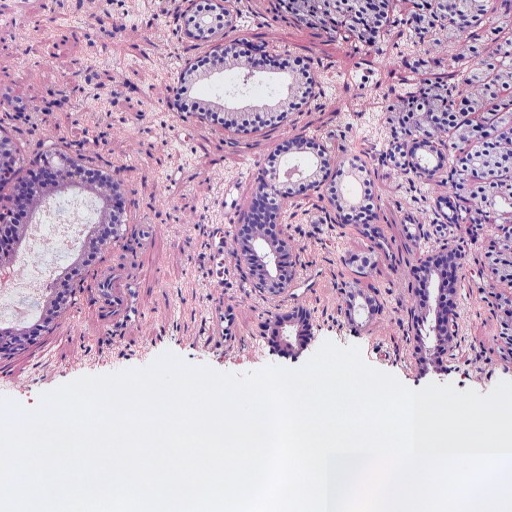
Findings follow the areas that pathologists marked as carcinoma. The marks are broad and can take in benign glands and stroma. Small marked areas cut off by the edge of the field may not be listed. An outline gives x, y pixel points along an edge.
H&E section of a prostate core biopsy.
Adenocarcinoma, Gleason pattern 4 in about 20% of the tissue.
Cribriform pattern: absent.
Pattern 4:
263,0 255,27 347,45 344,99 385,92 386,140 361,155 411,214 431,201 423,239 443,259 454,237 471,252 485,363 511,373 511,0